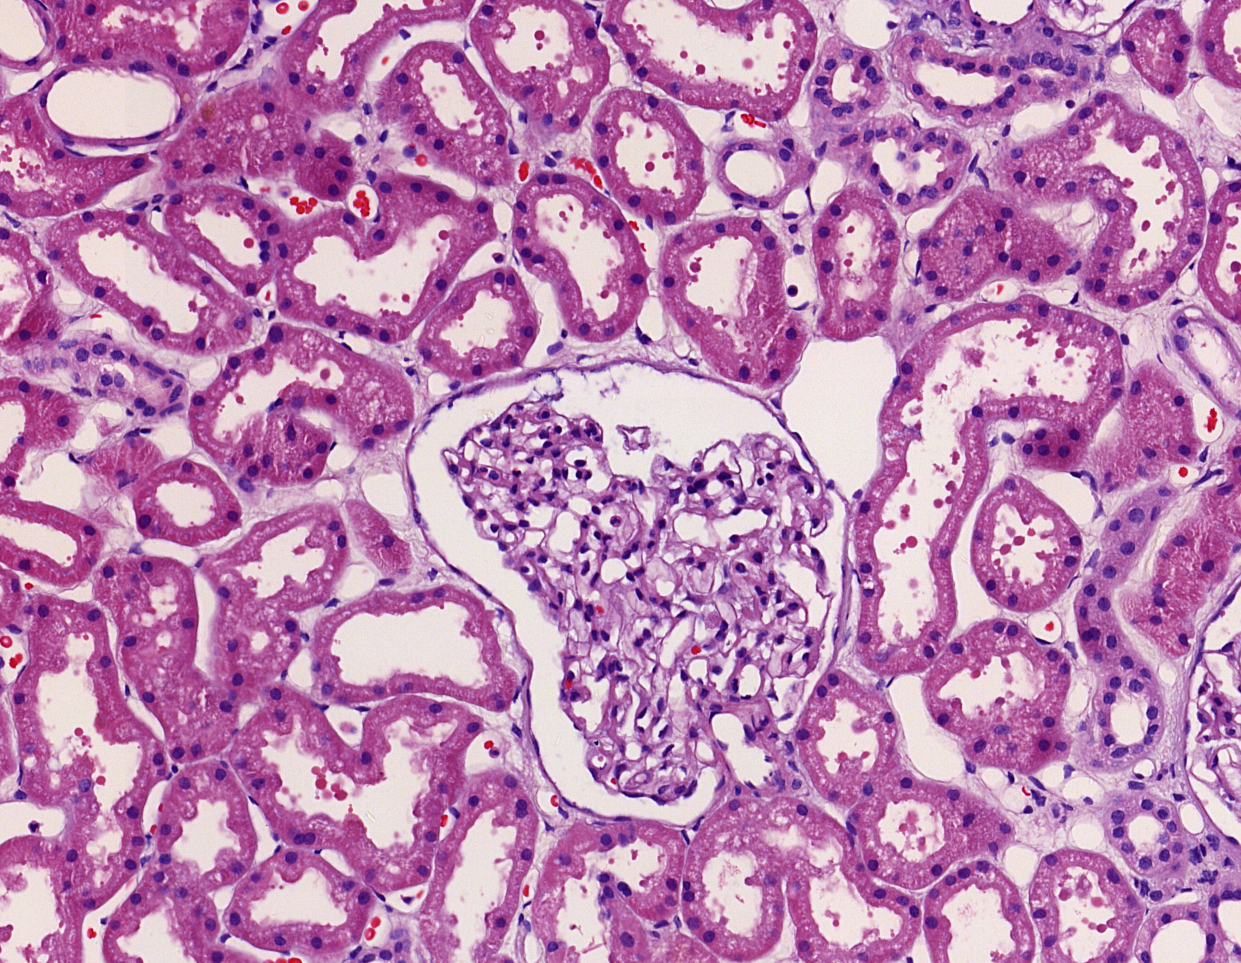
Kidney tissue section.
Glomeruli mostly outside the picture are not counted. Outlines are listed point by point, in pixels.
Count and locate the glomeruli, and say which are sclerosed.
One non-sclerosed glomerulus.
Non-sclerosed:
- (414, 341) (387, 461) (557, 786) (665, 843) (777, 789) (842, 681) (868, 568) (841, 446) (757, 359)